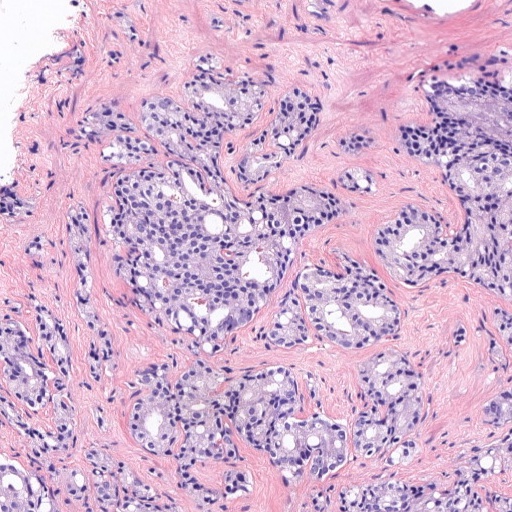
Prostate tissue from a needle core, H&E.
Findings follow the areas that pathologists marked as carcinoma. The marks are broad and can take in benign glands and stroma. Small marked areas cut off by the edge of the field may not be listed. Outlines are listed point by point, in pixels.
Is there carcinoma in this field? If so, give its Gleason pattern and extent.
Yes: adenocarcinoma of the prostate, Gleason pattern 4.
Pattern 4 in about 40% of the tissue.
There is a cribriform component.
Pattern 4:
0,453 0,511 56,511 50,506 35,473 19,460
201,50 192,55 196,74 181,83 188,98 185,107 157,95 146,98 137,109 140,132 162,145 166,156 136,173 115,176 110,194 101,196 97,205 102,230 114,244 110,273 115,280 153,304 206,357 190,360 173,379 167,355 134,367 133,381 147,391 126,408 126,437 139,450 171,458 186,494 202,508 222,506 221,493 200,487 190,468 197,460 241,466 236,438 271,459 284,489 297,488 311,476 325,481 345,463 340,420 293,415 297,381 291,371 275,364 228,381 207,359 220,352 234,331 255,319 290,267 303,237 345,217 346,207 318,182 299,186 285,197 260,190 247,207 231,198 217,173 220,142 227,130 248,128 260,120 269,89 258,79 243,77 221,52
301,269 306,322 324,342 355,352 390,338 402,327 401,306 389,295 379,273 346,248 331,245 343,267 339,273 311,264
430,81 423,97 434,118 426,126 400,120 391,143 398,159 439,175 446,195 465,209 459,227 448,230 419,205 407,203 370,224 364,235 373,262 392,286 421,288 472,277 497,299 489,309 484,363 491,393 476,415 485,441 472,451 468,467 457,466 446,489 429,478 413,485 388,479 344,483 338,493 341,511 511,511 511,87
394,346 363,352 357,362 357,375 375,394 351,425 348,447 360,460 371,460 392,441 408,438 424,412 421,375 412,358